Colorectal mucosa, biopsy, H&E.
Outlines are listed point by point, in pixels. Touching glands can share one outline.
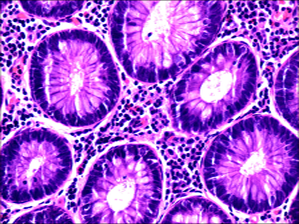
This is low-grade intraepithelial neoplasia.
Glands:
(59, 137) (44, 128) (13, 136) (0, 147) (0, 195) (24, 202) (52, 193) (71, 168) (71, 153)
(66, 216) (66, 214) (63, 213) (56, 206) (49, 205) (32, 210) (17, 218) (13, 223) (72, 223)
(20, 0) (23, 8) (26, 11) (34, 13) (36, 15) (52, 16) (55, 18) (60, 16) (64, 16) (77, 9) (79, 9) (81, 7) (83, 0)
(55, 34) (43, 41) (32, 56) (32, 96) (45, 112) (66, 125) (91, 124) (105, 116) (116, 102) (119, 84) (115, 67) (97, 36) (82, 30)
(147, 146) (112, 147) (94, 165) (82, 191) (86, 223) (155, 223) (161, 196) (160, 173)
(117, 57) (138, 81) (167, 79) (209, 44) (222, 13) (219, 1) (119, 0) (111, 17)
(162, 223) (231, 223) (215, 204) (199, 196) (193, 196) (182, 204) (175, 205)
(246, 46) (223, 43) (183, 74) (169, 94) (175, 126) (180, 123) (186, 131) (204, 131) (245, 105) (256, 71)
(252, 116) (215, 138) (205, 155) (204, 178) (224, 203) (242, 211) (268, 211) (298, 180) (298, 137) (271, 117)
(289, 57) (280, 69) (275, 82) (275, 92) (283, 116) (298, 129) (298, 53)